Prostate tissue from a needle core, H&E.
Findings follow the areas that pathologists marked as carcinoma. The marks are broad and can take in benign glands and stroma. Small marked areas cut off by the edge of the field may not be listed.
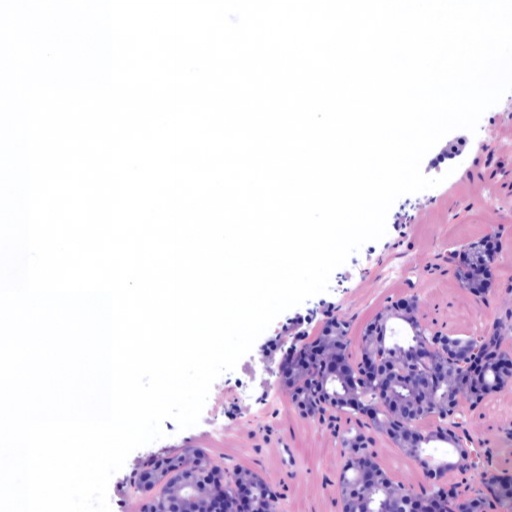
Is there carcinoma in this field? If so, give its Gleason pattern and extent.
Yes: adenocarcinoma of the prostate, Gleason pattern 4.
Pattern 4 in about 60% of the tissue.
Cribriform pattern: absent.